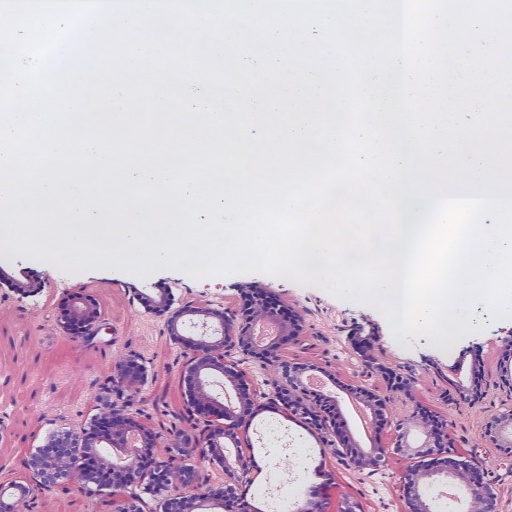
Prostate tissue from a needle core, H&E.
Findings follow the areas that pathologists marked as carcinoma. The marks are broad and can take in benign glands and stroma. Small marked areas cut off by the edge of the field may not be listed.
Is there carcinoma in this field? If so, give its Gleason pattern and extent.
Yes: prostatic adenocarcinoma, Gleason pattern 3.
Pattern 3 in about 80% of the tissue.